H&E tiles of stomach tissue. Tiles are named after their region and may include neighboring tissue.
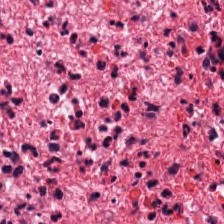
Region of debris.
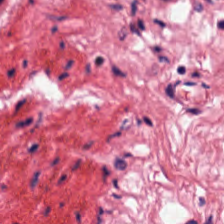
Region of muscle.